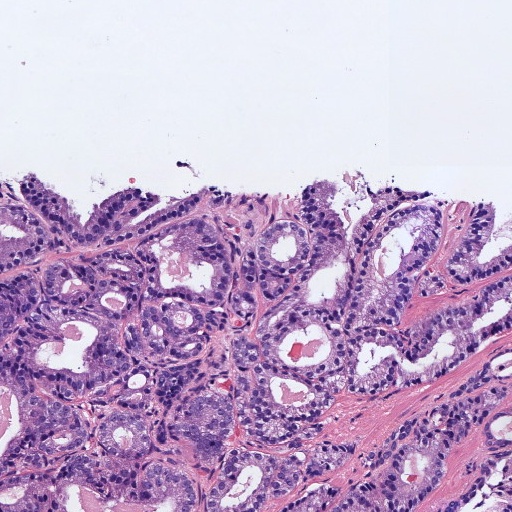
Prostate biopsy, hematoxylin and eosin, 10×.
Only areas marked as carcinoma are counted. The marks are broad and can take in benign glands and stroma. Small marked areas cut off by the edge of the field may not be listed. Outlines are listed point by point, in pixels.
Adenocarcinoma, Gleason pattern 3 in nearly all of the tissue.
Pattern 3:
(0, 176) (0, 511) (511, 511) (511, 229) (133, 174) (78, 208)